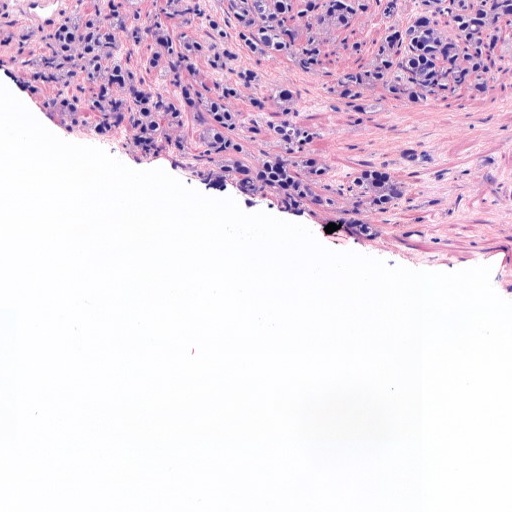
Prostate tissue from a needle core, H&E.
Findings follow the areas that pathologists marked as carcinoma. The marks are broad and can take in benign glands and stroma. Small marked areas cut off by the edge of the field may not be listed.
Diagnosis: adenocarcinoma of the prostate
Gleason pattern 5: about 75% of the tissue